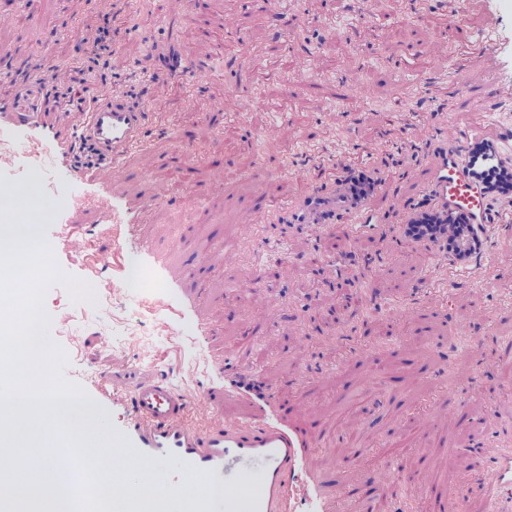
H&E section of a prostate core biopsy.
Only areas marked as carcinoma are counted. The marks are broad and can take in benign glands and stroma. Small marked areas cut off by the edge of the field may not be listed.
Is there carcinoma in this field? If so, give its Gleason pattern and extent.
No carcinoma. Benign prostate.